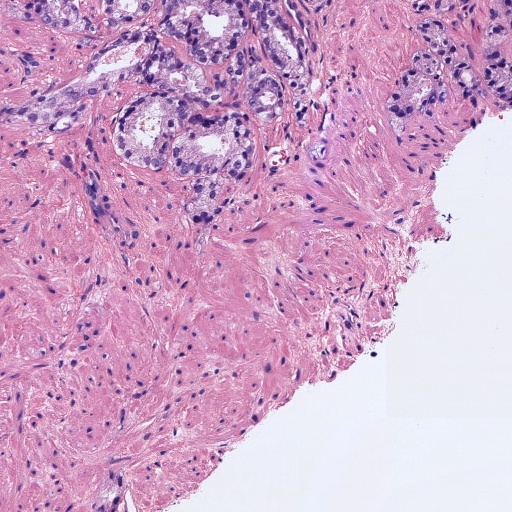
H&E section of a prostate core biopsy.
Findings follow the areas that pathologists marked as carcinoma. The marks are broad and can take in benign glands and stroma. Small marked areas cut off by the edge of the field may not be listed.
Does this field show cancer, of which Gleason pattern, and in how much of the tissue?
Yes: prostatic adenocarcinoma, Gleason pattern 3.
Pattern 3 in about 45% of the tissue.